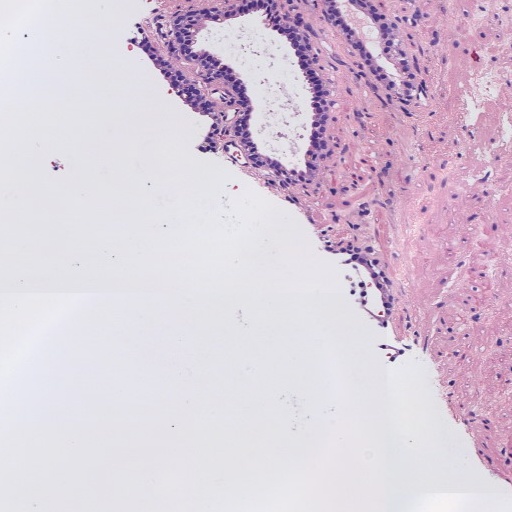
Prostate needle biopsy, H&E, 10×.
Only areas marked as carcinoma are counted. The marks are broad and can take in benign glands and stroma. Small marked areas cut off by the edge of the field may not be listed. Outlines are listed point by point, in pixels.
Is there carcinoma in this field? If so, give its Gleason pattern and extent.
Benign prostatic tissue; no carcinoma.